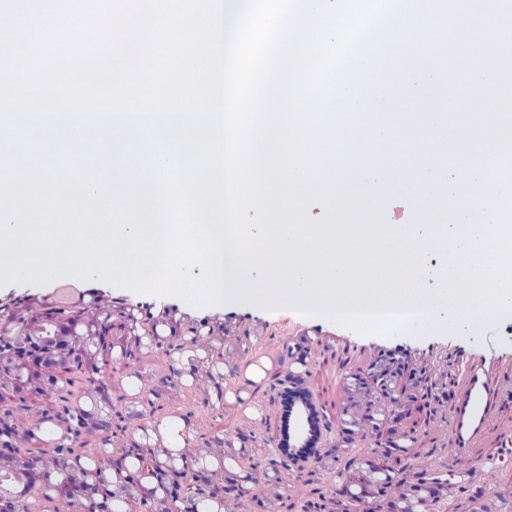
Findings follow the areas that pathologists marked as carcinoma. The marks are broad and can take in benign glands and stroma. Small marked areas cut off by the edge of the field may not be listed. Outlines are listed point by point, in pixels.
Prostate tissue from a needle core, H&E.
Diagnosis: adenocarcinoma of the prostate
Gleason pattern 4: about 85% of the tissue
Cribriform pattern: absent.
Pattern 4:
0,313 0,511 290,510 276,411 323,376 339,335 57,297
292,510 511,511 511,472 465,463 440,470 432,462 458,407 471,350 367,351 332,389 335,436 302,467 304,493